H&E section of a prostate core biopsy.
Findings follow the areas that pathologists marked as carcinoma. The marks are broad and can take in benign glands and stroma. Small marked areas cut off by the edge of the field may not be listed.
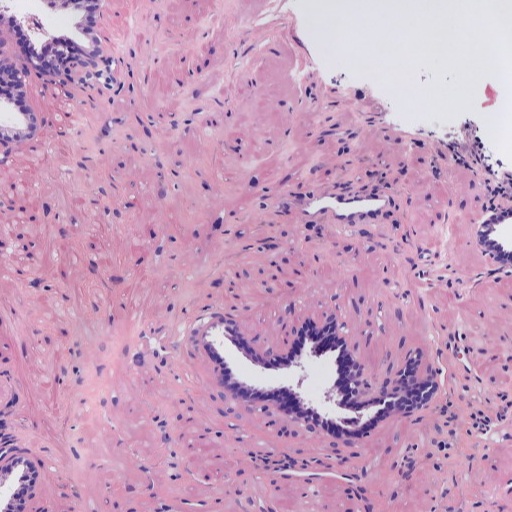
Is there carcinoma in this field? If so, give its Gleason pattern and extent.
No carcinoma. Benign prostate.